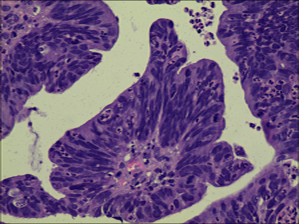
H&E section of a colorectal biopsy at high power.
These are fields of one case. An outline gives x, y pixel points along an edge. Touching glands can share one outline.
Epithelium in the picture above:
101,0 0,0 0,139 43,85 63,91 100,61 91,48 112,46 117,19
216,63 201,59 177,72 186,58 170,20 154,22 143,75 50,148 57,165 50,180 65,196 55,199 32,175 0,181 0,213 104,213 152,223 196,202 206,182 226,185 251,170 246,160 232,157 226,142 216,141 224,127
223,0 217,35 275,154 185,223 298,223 298,0
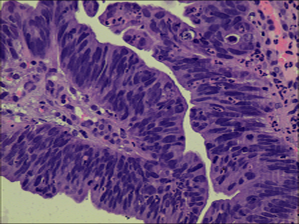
Epithelium in the picture above:
6,0 0,10 0,61 57,63 70,85 129,120 136,145 147,155 115,158 85,138 39,122 10,138 0,134 0,175 43,197 64,193 80,202 89,194 96,207 144,223 195,223 207,198 204,163 183,149 187,104 172,80 132,50 100,43 90,27 76,21 77,0 38,0 35,8
110,4 101,23 151,50 191,93 190,122 205,140 214,189 231,197 214,201 203,223 298,223 298,154 273,132 257,104 263,91 240,63 253,50 248,1 178,0 193,27 160,7
This is high-grade dysplasia (intraepithelial neoplasia).